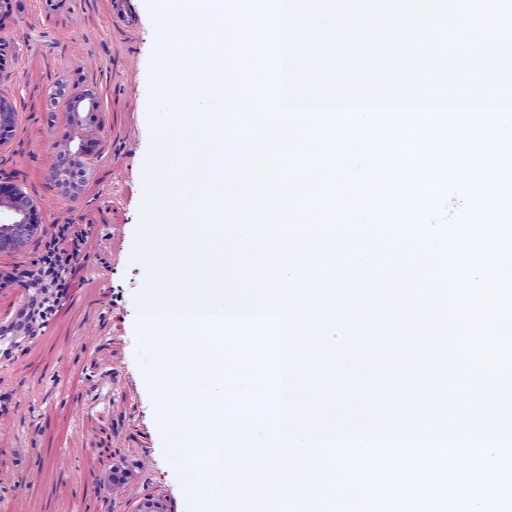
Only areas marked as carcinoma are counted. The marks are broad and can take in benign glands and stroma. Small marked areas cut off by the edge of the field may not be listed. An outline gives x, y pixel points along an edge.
Prostate needle biopsy, H&E, 10×.
Diagnosis: adenocarcinoma
Gleason pattern 3: about 10% of the tissue
Pattern 3:
19,0 0,0 0,212 5,213 5,220 0,221 0,261 16,259 36,248 56,212 50,184 21,144 24,102 18,56 23,15